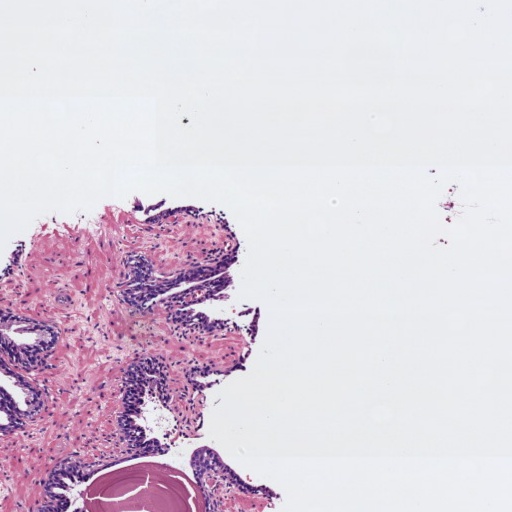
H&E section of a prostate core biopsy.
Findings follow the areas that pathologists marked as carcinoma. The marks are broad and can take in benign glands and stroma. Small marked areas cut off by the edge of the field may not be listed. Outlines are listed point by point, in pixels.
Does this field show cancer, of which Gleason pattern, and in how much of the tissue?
No carcinoma. Benign prostate.